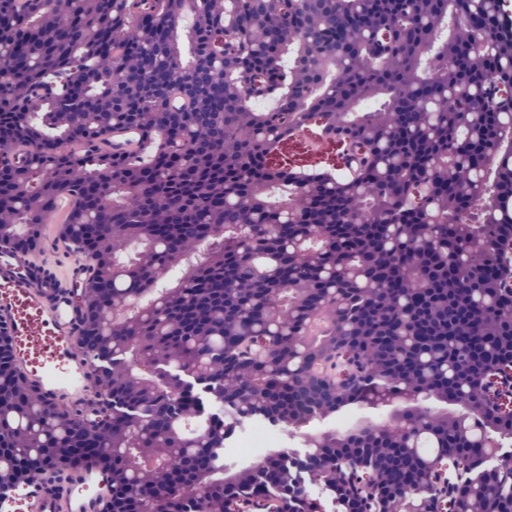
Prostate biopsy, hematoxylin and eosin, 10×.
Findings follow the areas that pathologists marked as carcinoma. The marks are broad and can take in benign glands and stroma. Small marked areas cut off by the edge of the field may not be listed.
Diagnosis: adenocarcinoma of the prostate
Gleason pattern 4: nearly all of the tissue
Cribriform glands are present.